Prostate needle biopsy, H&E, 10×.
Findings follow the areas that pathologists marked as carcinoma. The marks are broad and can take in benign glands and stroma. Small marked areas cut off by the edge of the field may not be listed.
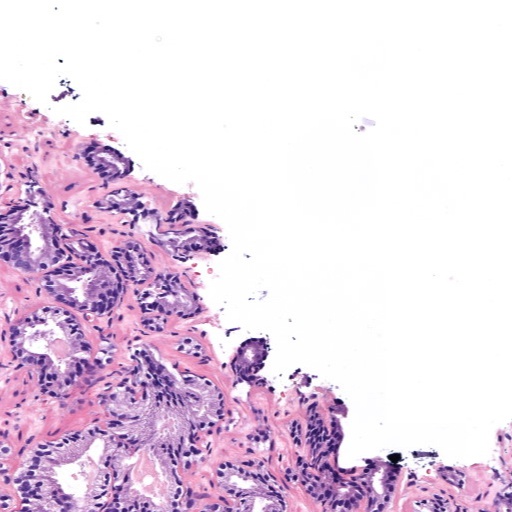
Prostatic adenocarcinoma, Gleason pattern 3 in about 20% of the tissue.